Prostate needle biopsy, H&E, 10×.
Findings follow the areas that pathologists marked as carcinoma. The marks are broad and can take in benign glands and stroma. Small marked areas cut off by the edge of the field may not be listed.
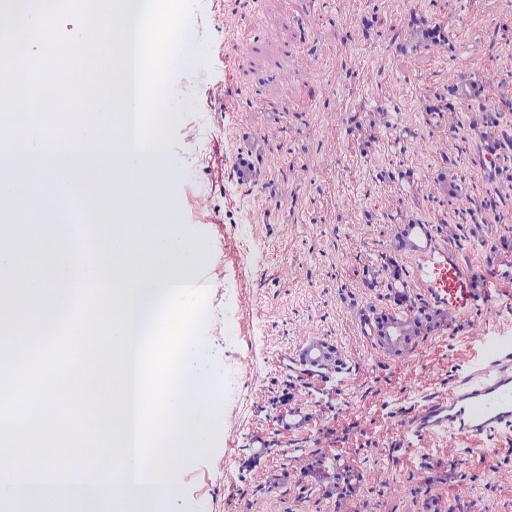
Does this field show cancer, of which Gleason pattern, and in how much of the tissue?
Yes: prostatic adenocarcinoma, Gleason pattern 5.
Pattern 5 in about 85% of the tissue.